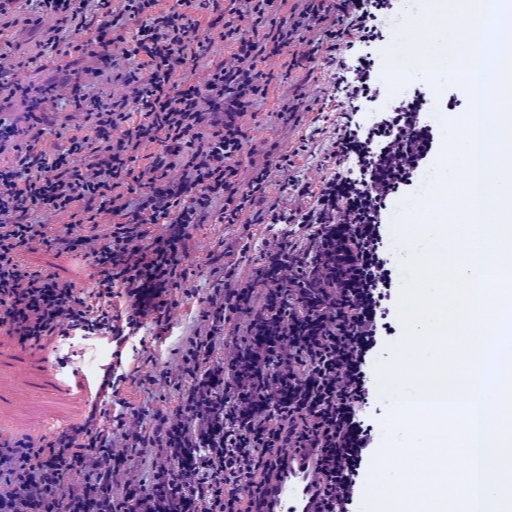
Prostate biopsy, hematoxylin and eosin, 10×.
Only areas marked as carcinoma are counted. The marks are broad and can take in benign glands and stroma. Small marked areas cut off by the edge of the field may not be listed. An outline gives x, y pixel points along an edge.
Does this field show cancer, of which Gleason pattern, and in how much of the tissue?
Yes: adenocarcinoma of the prostate, Gleason pattern 5.
Pattern 5 in about 35% of the tissue.
Pattern 5:
0,443 0,511 140,511 123,482 97,469
0,253 30,223 109,207 273,126 328,69 348,0 0,0